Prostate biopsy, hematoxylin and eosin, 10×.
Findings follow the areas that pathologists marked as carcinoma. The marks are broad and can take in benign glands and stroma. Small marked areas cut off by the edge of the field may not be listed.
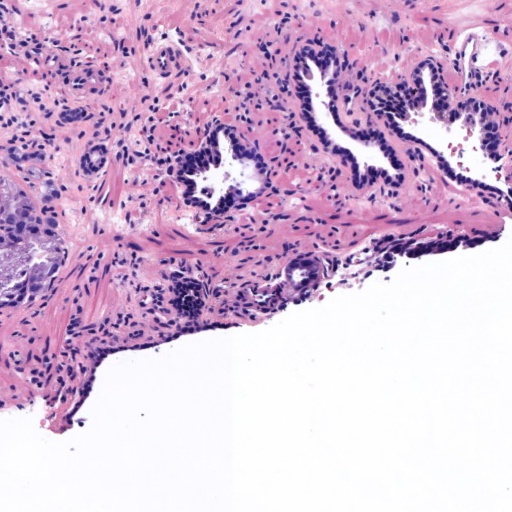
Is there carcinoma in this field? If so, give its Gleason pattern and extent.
Yes: adenocarcinoma of the prostate, Gleason pattern 4.
Pattern 4 in about 5% of the tissue.